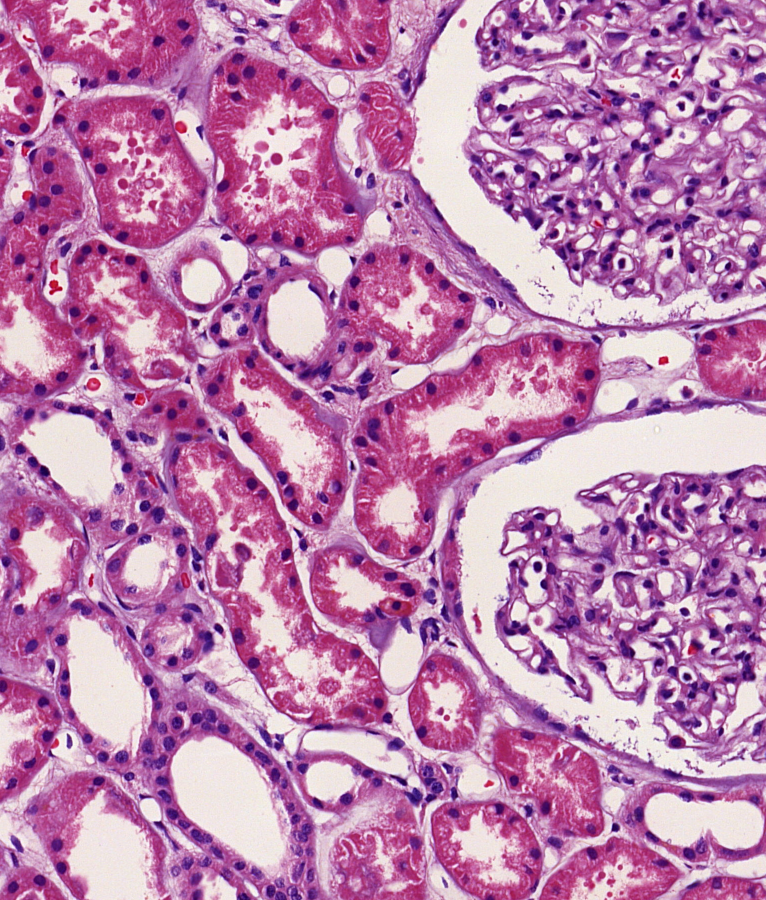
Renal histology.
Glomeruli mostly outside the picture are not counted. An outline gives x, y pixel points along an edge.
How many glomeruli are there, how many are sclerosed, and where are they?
2 glomeruli, none sclerosed.
Normal:
- 401,1 359,75 379,187 445,291 552,340 765,312 765,0 (cut by the edge)
- 433,503 450,622 528,714 630,775 765,788 765,407 642,401 526,430 (cut by the edge)